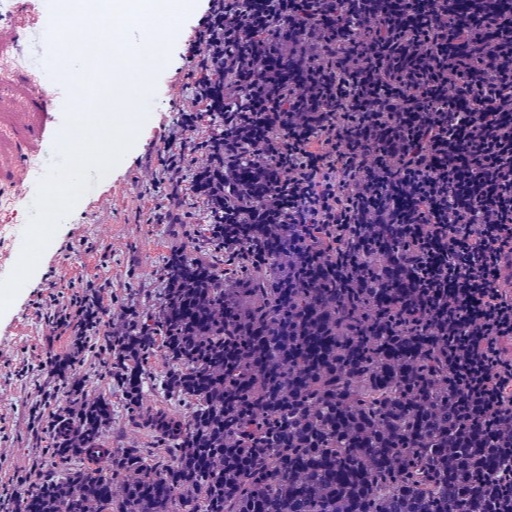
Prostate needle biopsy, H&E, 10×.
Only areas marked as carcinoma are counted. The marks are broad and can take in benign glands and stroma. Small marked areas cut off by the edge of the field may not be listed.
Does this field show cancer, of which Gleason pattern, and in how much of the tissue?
Yes: adenocarcinoma, Gleason pattern 5.
Pattern 5 in about 85% of the tissue.